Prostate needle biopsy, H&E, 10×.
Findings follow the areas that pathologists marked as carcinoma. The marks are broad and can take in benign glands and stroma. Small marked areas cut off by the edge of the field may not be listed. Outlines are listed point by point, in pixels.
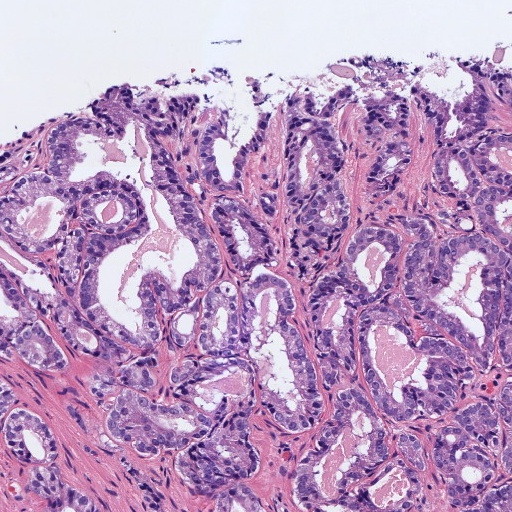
Diagnosis: prostatic adenocarcinoma
Gleason pattern 3: nearly all of the tissue
Pattern 3:
511,57 354,52 283,86 193,64 0,139 0,511 511,511